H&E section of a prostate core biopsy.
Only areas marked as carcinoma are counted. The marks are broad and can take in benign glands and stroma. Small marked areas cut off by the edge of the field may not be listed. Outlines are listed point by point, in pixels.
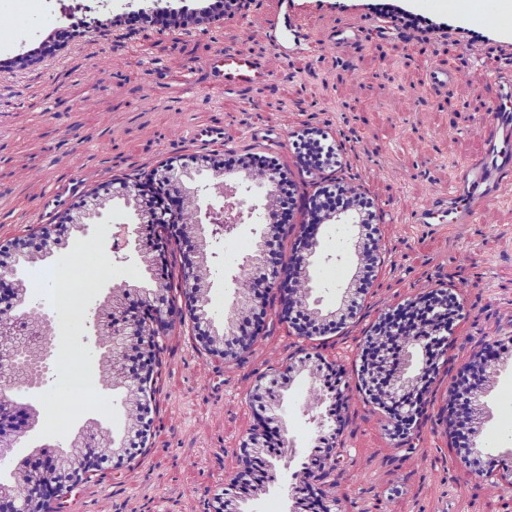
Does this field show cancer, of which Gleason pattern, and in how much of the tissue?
No carcinoma. Benign prostate.